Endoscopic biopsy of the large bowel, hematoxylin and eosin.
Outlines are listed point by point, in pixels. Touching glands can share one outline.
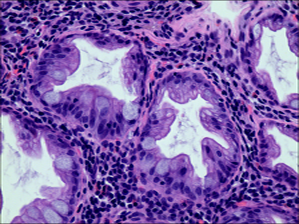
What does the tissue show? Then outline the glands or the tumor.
Serrated adenoma.
Epithelium:
(0, 107) (0, 221) (66, 223) (78, 188) (74, 150) (45, 127)
(49, 45) (36, 65) (31, 92) (64, 115) (70, 110) (101, 138) (123, 135) (139, 112) (149, 69) (139, 44) (103, 30)
(173, 72) (155, 88) (138, 145) (140, 165) (167, 193) (194, 199) (235, 171) (238, 144) (211, 84) (198, 73)
(298, 215) (270, 205) (241, 207) (226, 214) (220, 223) (298, 223)
(273, 14) (256, 24) (241, 57) (259, 89) (281, 106) (298, 109) (298, 26)
(265, 120) (259, 129) (262, 167) (275, 179) (298, 189) (298, 128)